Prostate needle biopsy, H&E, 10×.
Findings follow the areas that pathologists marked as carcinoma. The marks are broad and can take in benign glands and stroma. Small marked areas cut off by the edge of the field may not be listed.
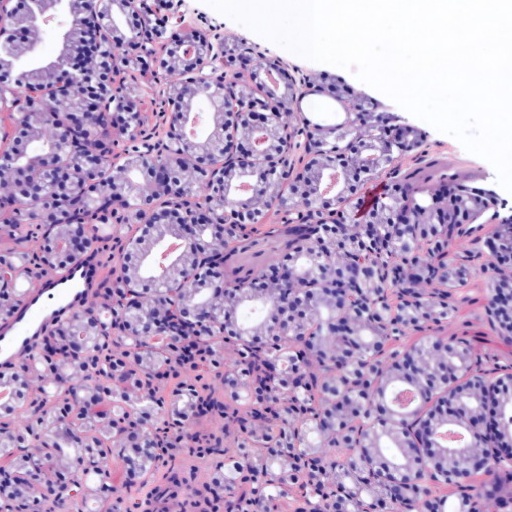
Diagnosis: prostatic adenocarcinoma
Gleason pattern 4: nearly all of the tissue
Cribriform pattern: absent.